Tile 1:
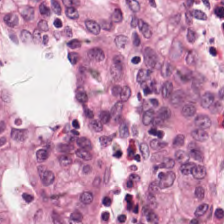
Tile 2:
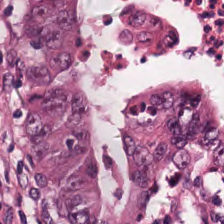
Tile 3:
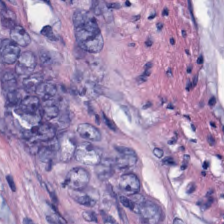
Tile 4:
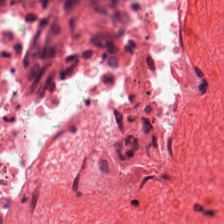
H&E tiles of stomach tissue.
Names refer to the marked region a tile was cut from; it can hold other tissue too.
Tile 1: tumor epithelium.
Tile 2: tumor epithelium.
Tile 3: tumor epithelium.
Tile 4: debris.